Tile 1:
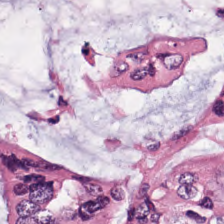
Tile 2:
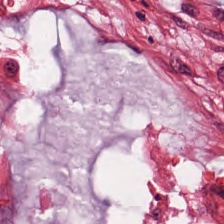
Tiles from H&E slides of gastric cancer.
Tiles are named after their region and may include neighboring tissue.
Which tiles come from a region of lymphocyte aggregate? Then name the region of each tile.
None of them.
Tile 1: mucus.
Tile 2: mucus.